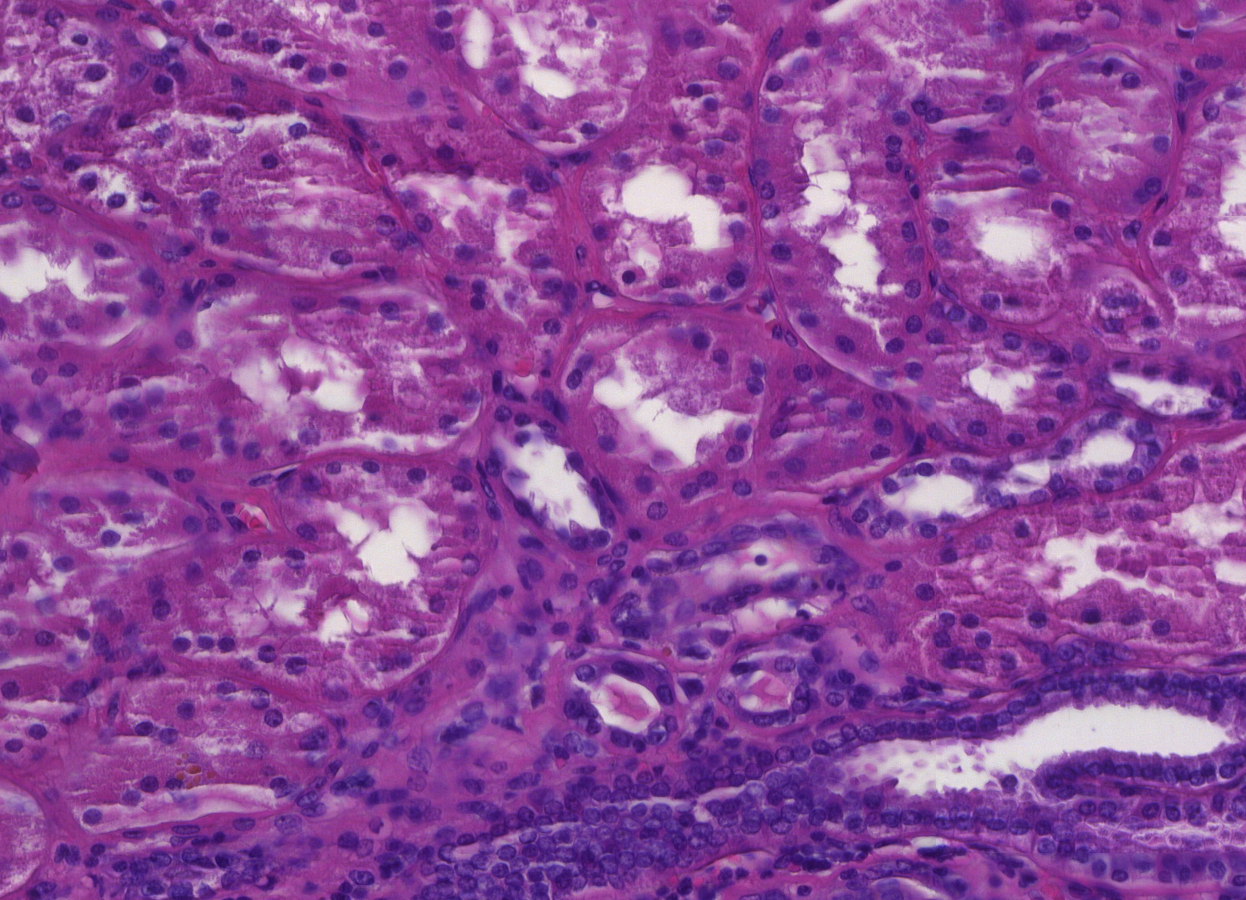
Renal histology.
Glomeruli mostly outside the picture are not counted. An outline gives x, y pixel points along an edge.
This field holds no glomerulus.